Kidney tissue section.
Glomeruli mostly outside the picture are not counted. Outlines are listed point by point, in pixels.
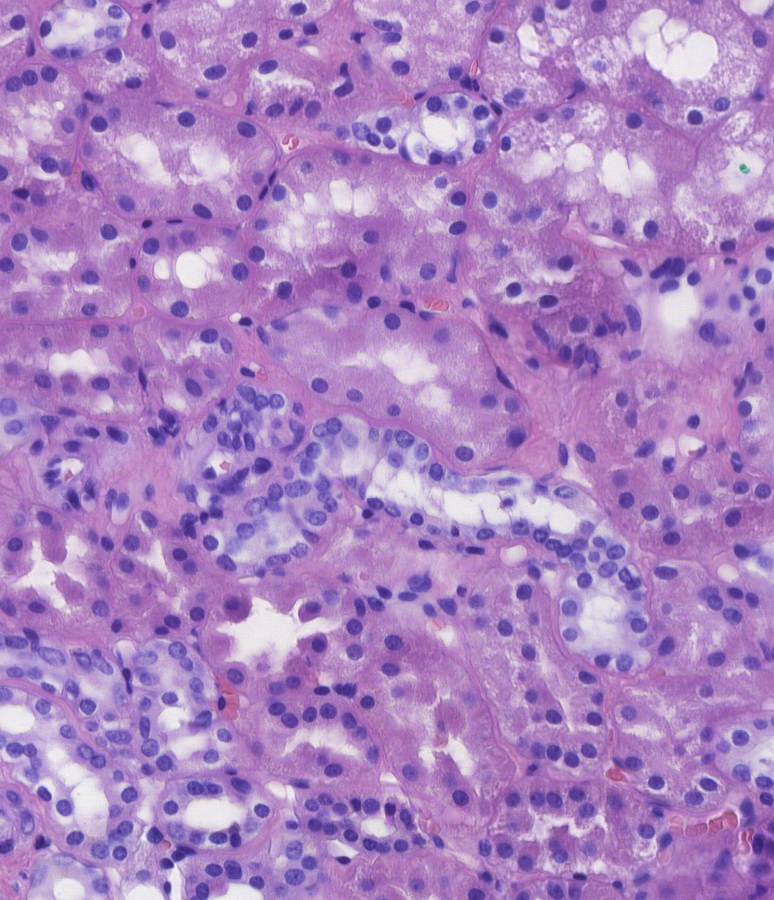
This field holds no glomerulus.